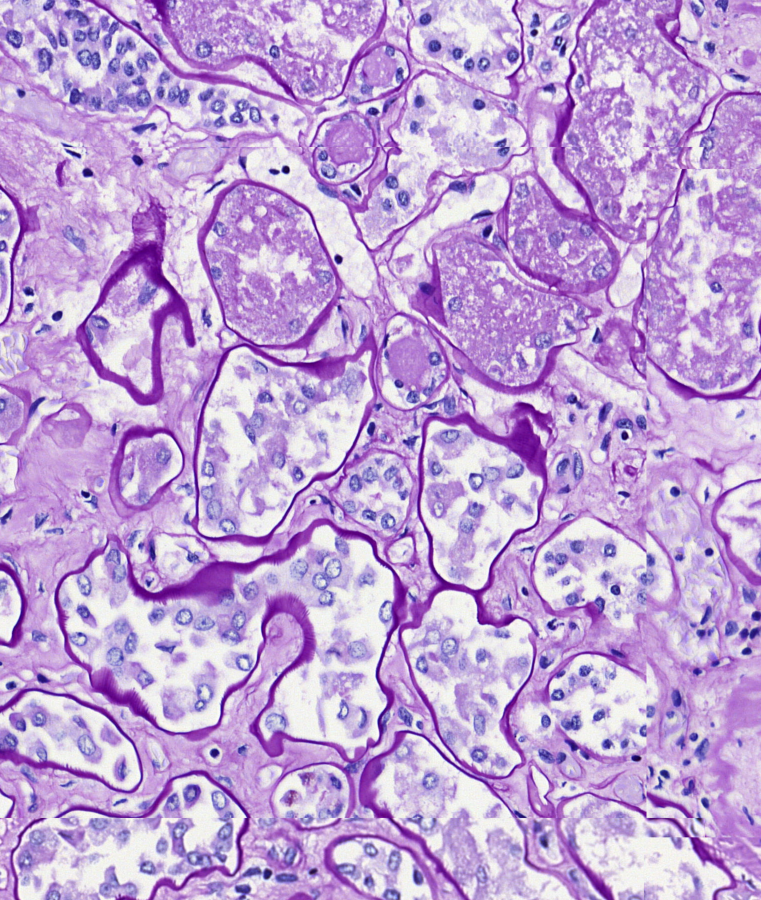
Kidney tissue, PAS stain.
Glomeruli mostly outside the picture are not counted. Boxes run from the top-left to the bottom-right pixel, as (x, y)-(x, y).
No glomeruli in this field.